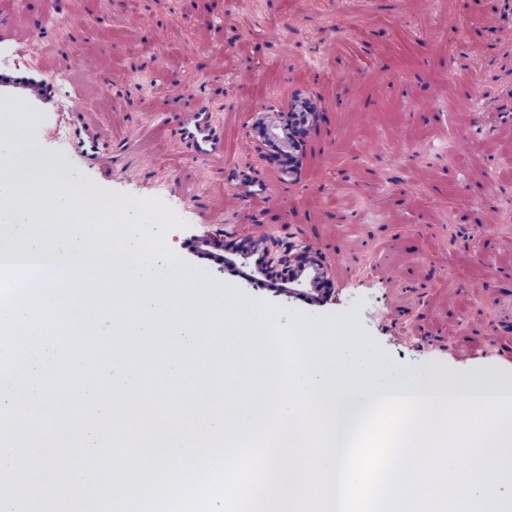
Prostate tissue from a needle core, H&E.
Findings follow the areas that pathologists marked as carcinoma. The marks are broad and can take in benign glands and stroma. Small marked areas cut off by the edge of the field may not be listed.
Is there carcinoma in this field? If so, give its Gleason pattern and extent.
Benign prostatic tissue; no carcinoma.